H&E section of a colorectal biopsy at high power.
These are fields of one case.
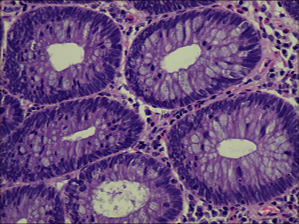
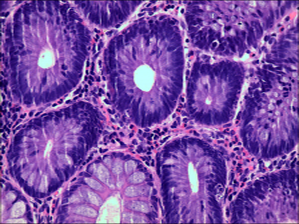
Impression: low-grade dysplasia (intraepithelial neoplasia).